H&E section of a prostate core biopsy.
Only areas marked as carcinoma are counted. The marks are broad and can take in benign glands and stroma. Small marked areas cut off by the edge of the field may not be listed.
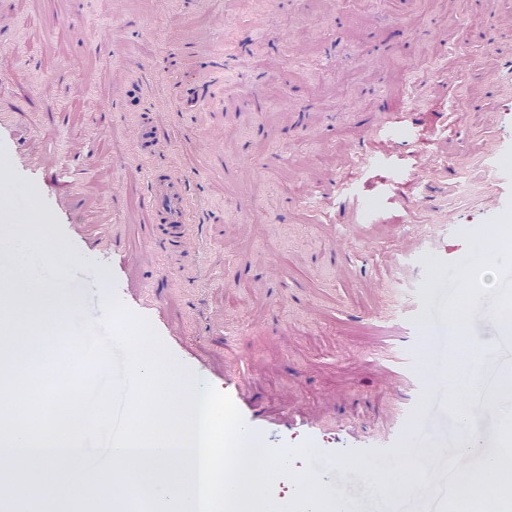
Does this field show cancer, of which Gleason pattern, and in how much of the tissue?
Benign prostatic tissue; no carcinoma.